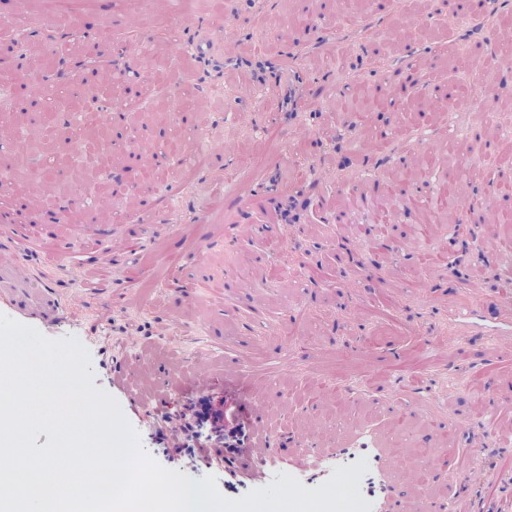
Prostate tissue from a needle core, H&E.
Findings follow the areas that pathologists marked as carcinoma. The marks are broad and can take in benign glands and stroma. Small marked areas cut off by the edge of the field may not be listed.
Benign prostatic tissue; no carcinoma.